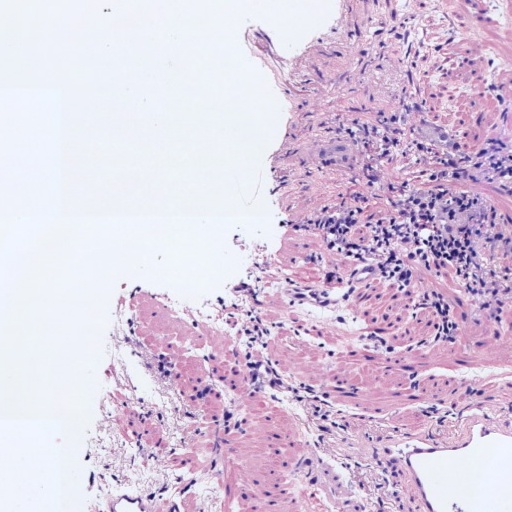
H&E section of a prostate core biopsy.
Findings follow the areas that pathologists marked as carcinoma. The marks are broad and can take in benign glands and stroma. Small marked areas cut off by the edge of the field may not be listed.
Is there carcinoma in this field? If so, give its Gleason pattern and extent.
Benign prostatic tissue; no carcinoma.